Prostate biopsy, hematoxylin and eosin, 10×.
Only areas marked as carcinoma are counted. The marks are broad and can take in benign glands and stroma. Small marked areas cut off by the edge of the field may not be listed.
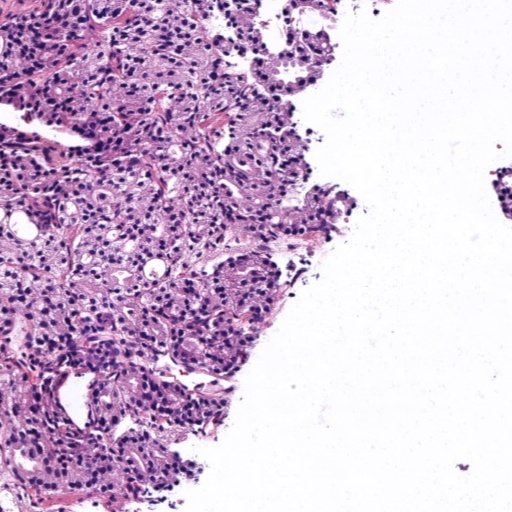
Adenocarcinoma, Gleason pattern 4 in nearly all of the tissue.